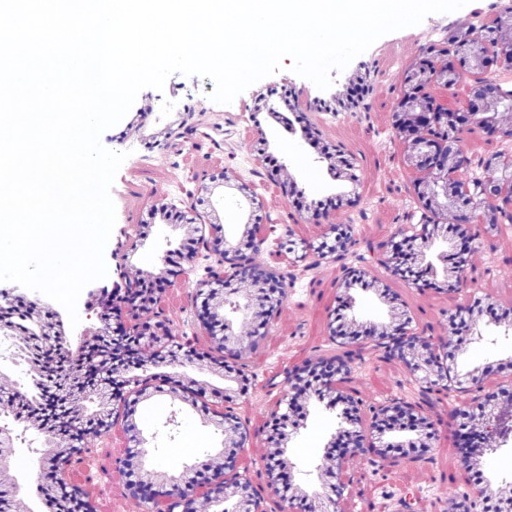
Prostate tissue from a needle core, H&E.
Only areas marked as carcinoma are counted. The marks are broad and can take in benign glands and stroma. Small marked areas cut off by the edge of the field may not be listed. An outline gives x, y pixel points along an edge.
Diagnosis: adenocarcinoma
Gleason pattern 4: about 10% of the tissue
Gleason pattern 3: under 5% of the tissue
Cribriform pattern: absent.
Pattern 4:
509,0 423,32 396,61 383,109 387,159 398,191 420,217 466,227 484,210 462,178 459,110 437,97 475,75 511,73
Pattern 3:
480,78 467,84 460,97 463,134 478,187 511,241 511,83